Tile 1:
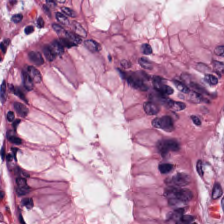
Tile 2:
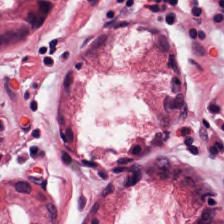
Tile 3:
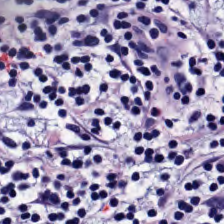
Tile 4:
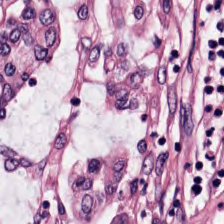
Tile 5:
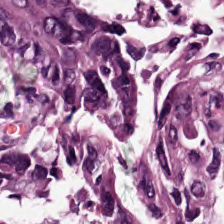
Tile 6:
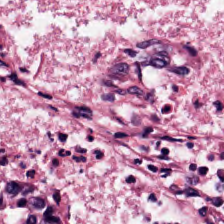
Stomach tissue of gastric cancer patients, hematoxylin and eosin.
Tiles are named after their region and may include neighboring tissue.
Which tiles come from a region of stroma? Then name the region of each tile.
None of them.
Tile 1: normal mucosa.
Tile 2: normal mucosa.
Tile 3: lymphocyte aggregate.
Tile 4: tumor epithelium.
Tile 5: tumor epithelium.
Tile 6: debris.